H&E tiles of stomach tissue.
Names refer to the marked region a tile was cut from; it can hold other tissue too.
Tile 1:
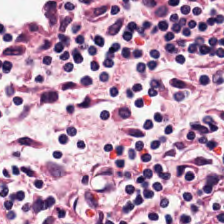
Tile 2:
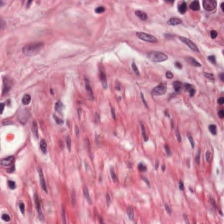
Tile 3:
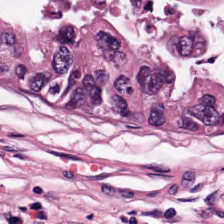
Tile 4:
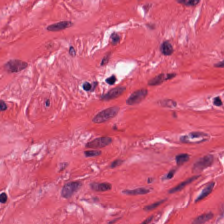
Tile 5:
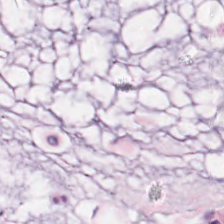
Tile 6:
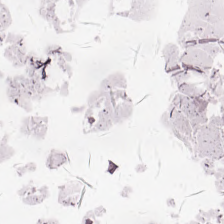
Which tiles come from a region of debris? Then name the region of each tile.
None of them.
Tile 1: lymphocyte aggregate.
Tile 2: smooth muscle.
Tile 3: tumor epithelium.
Tile 4: smooth muscle.
Tile 5: mucin.
Tile 6: mucin.